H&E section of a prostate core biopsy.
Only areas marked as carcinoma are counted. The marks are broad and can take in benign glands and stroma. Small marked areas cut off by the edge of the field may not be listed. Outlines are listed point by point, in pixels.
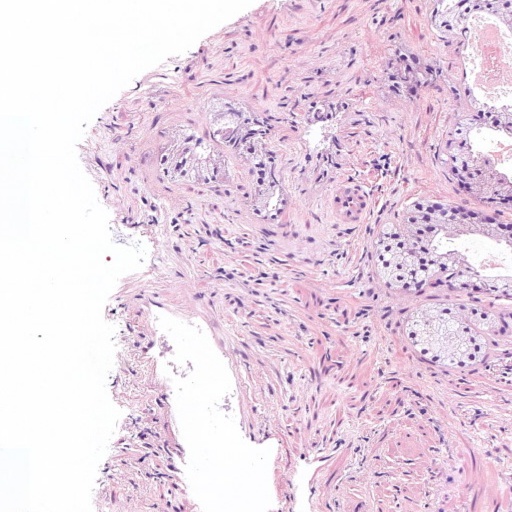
Adenocarcinoma, Gleason pattern 3 in about 15% of the tissue.
Pattern 3:
421,0 418,25 440,81 417,124 424,176 394,190 371,213 356,268 363,279 404,297 436,298 448,306 511,306 511,281 501,280 500,264 491,258 471,261 461,250 462,237 511,249 511,170 505,169 511,159 511,102 480,99 481,91 511,87 511,45 503,44 503,36 511,35 511,0